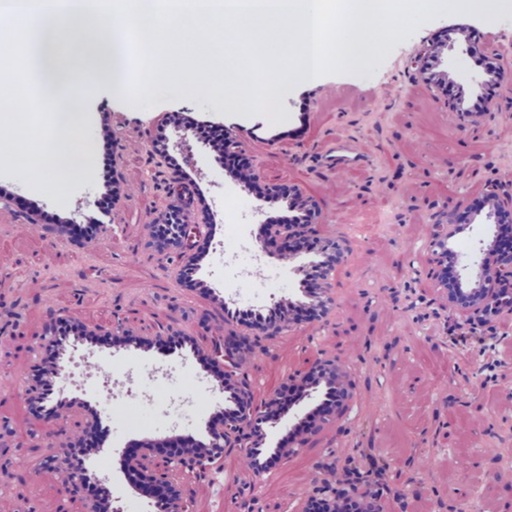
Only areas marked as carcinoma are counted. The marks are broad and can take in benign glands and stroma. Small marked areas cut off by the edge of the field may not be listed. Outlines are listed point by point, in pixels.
H&E section of a prostate core biopsy.
Benign prostatic tissue; no carcinoma.